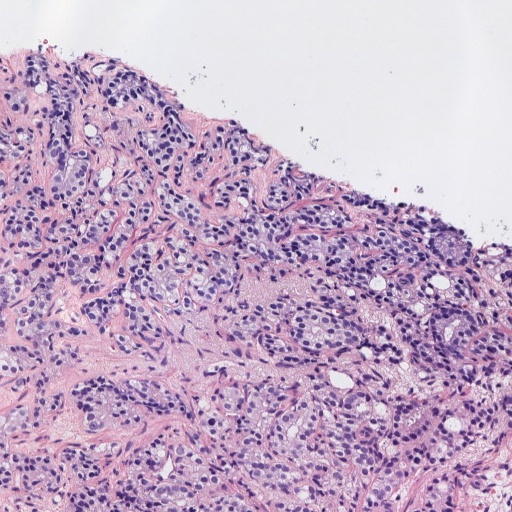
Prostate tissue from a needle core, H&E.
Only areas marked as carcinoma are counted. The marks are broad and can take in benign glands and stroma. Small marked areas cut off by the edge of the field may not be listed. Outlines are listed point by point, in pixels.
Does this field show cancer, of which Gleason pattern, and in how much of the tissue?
Yes: prostatic adenocarcinoma, Gleason pattern 4.
Pattern 4 in nearly all of the tissue.
No cribriform glands.
Pattern 4:
0,61 0,511 511,511 506,264 338,219 106,66